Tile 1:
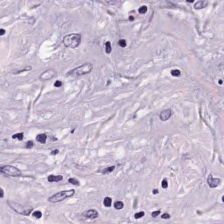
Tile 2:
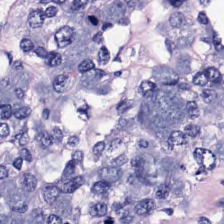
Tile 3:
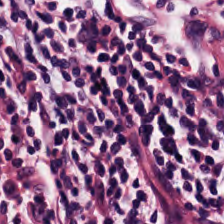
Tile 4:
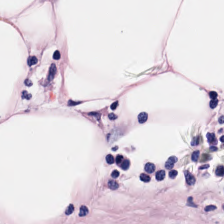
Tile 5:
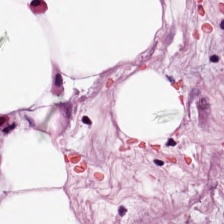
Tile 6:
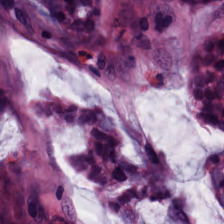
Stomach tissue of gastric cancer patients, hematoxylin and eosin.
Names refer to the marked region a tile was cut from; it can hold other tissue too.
Tile 1: stroma.
Tile 2: tumor epithelium.
Tile 3: lymphocyte aggregate.
Tile 4: adipose tissue.
Tile 5: adipose tissue.
Tile 6: tumor epithelium.